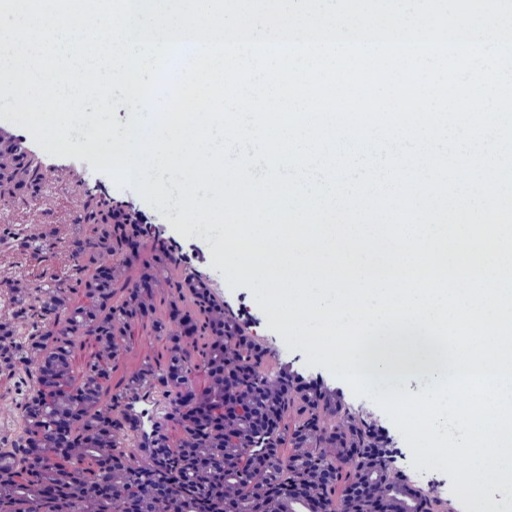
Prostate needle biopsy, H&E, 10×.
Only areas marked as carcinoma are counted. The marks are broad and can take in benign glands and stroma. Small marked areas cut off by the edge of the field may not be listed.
Adenocarcinoma of the prostate, Gleason pattern 5 in about 50% and pattern 4 in about 35% of the tissue.